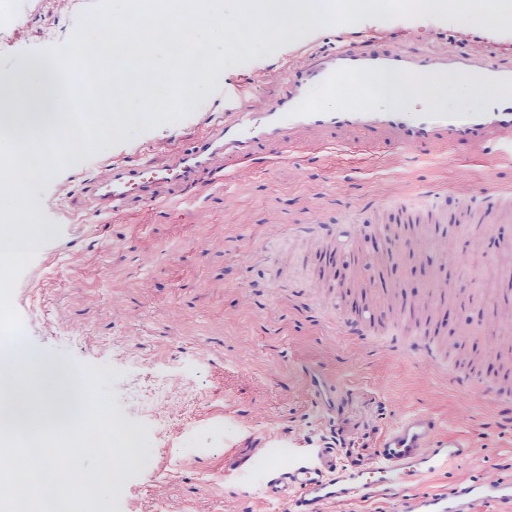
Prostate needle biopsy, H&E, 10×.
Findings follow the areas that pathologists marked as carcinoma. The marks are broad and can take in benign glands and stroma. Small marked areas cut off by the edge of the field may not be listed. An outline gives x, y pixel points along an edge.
Benign prostatic tissue; no carcinoma.